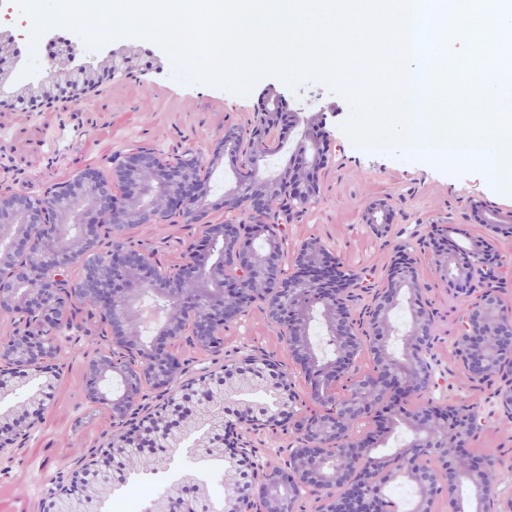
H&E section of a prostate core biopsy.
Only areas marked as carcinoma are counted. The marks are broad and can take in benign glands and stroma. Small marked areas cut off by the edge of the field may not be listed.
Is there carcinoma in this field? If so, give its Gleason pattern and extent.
Yes: adenocarcinoma of the prostate, Gleason pattern 3.
Pattern 3 in about 60% of the tissue.